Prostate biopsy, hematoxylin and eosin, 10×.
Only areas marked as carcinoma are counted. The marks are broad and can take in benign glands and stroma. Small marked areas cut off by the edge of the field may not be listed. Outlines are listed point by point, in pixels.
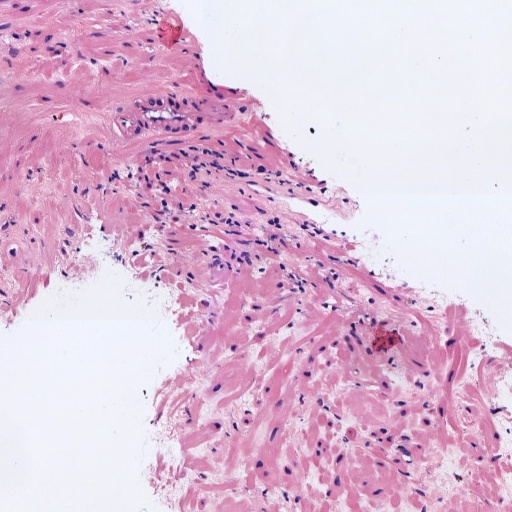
No carcinoma. Benign prostate.